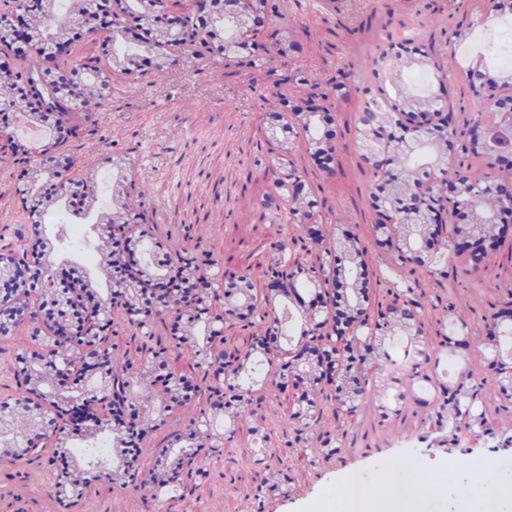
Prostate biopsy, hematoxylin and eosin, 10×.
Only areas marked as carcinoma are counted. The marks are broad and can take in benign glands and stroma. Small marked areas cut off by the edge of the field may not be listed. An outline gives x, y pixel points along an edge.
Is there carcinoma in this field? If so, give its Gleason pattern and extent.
Yes: adenocarcinoma, Gleason pattern 4.
Pattern 4 in about 80% of the tissue.
Pattern 4:
0,0 0,149 26,165 0,237 0,461 60,461 50,511 119,487 179,507 227,451 275,507 360,425 411,413 410,439 510,413 511,70 471,37 511,19 511,0 479,0 446,30 451,87 414,33 374,47 362,88 354,60 325,81 299,66 306,99 255,126 266,184 240,274 135,218 125,153 104,150 84,177 74,152 44,158 119,88 195,57 305,63 283,18 296,0